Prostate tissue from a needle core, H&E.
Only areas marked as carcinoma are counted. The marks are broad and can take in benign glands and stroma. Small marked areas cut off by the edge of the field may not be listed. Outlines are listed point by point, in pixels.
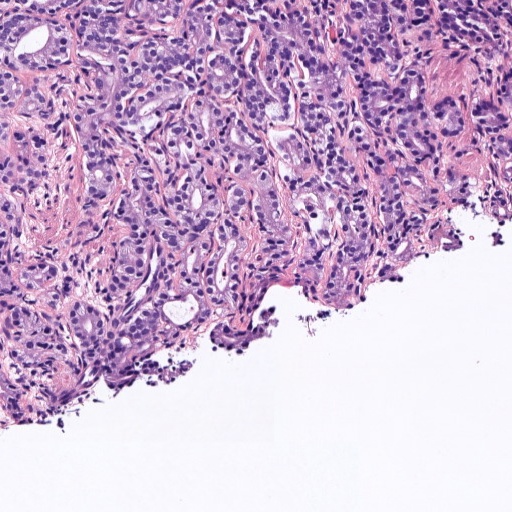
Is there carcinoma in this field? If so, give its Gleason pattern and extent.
Yes: prostatic adenocarcinoma, Gleason pattern 4.
Pattern 4 in nearly all of the tissue.
Pattern 4:
(0, 429) (176, 359) (175, 231) (220, 313) (266, 285) (341, 306) (451, 207) (511, 209) (511, 0) (196, 0) (171, 193) (171, 0) (0, 0)